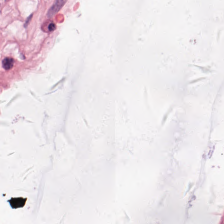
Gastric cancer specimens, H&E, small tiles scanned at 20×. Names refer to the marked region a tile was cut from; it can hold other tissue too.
Tissue class: mucus.
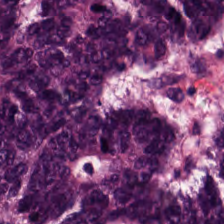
Tissue class: tumor epithelium.
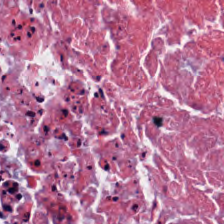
Tissue class: debris.
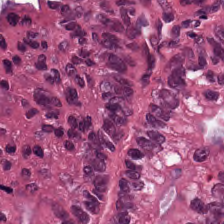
Tissue class: tumor epithelium.